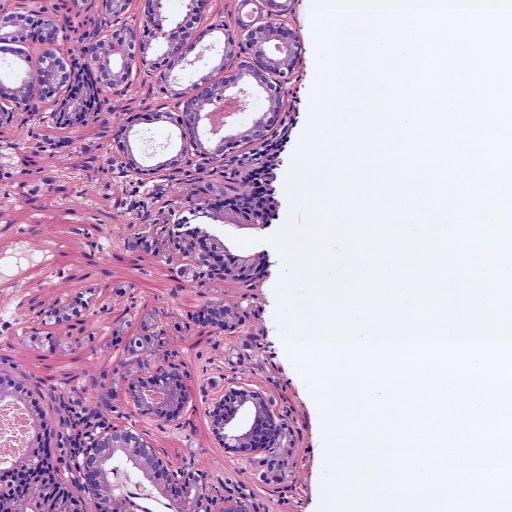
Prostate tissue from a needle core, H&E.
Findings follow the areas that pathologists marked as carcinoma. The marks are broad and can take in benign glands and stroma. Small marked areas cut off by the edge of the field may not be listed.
Prostatic adenocarcinoma, Gleason pattern 3 in about 30% of the tissue.